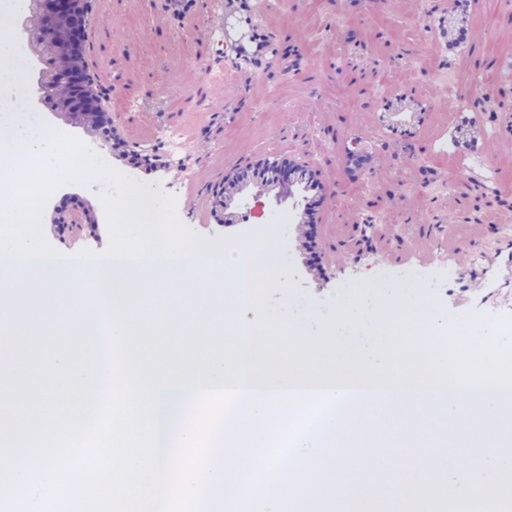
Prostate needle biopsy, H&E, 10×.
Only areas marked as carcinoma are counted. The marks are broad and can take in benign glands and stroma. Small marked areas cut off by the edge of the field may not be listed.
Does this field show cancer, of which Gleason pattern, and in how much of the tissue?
Yes: adenocarcinoma, Gleason pattern 4.
Pattern 4 in about 10% of the tissue.